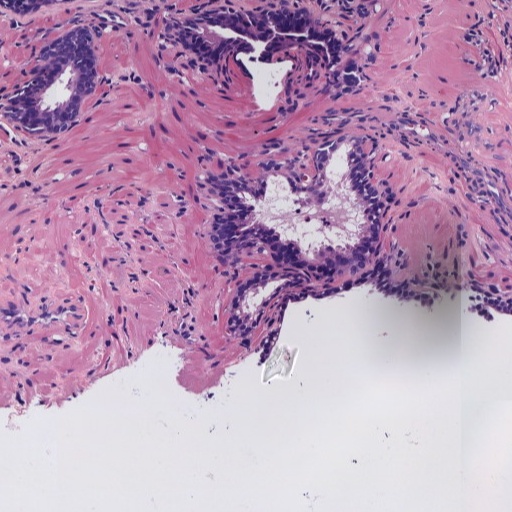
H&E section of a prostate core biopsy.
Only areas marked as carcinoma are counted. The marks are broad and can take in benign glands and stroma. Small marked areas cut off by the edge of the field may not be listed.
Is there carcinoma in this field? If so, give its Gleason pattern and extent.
Benign prostatic tissue; no carcinoma.